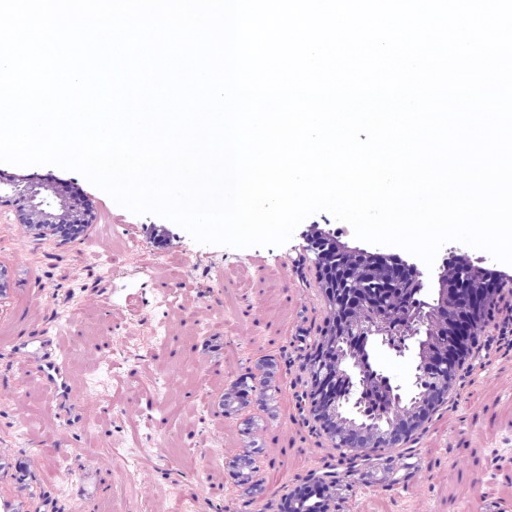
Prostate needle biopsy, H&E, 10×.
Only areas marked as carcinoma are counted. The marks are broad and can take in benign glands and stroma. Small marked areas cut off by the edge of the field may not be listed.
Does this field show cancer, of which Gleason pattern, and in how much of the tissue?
Yes: adenocarcinoma of the prostate, Gleason pattern 4.
Pattern 4 in under 5% of the tissue.
No cribriform glands.